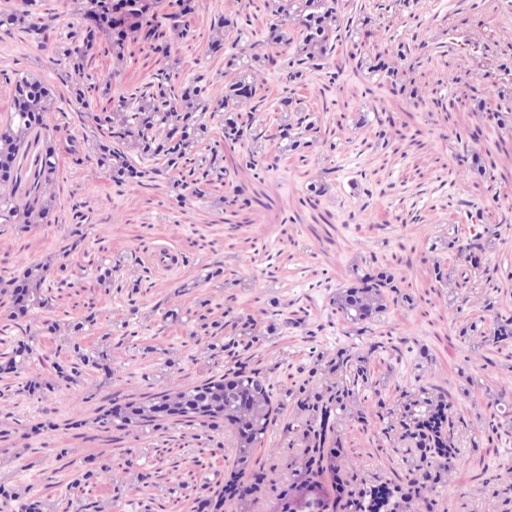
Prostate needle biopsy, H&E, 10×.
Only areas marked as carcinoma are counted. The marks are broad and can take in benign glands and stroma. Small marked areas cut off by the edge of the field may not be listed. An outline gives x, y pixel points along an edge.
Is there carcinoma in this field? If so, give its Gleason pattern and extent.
Yes: prostatic adenocarcinoma, Gleason pattern 5.
Pattern 5 in nearly all of the tissue.
Pattern 5:
0,0 0,511 416,511 511,429 511,0